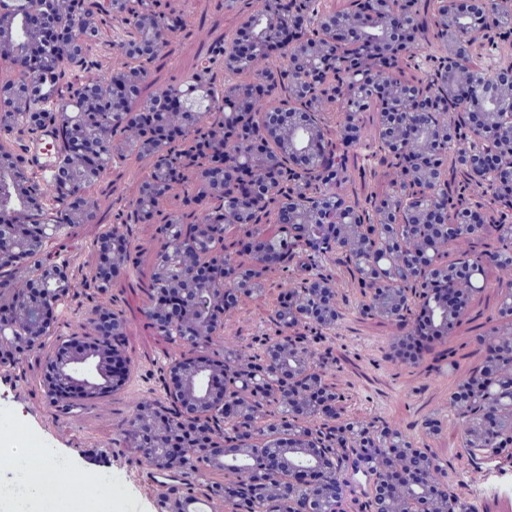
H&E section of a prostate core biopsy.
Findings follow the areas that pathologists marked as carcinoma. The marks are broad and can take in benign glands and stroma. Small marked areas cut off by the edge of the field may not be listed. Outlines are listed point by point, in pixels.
Adenocarcinoma of the prostate, Gleason pattern 4 in about 75% and pattern 3 in about 5% of the tissue.
Cribriform pattern: absent.
Pattern 4:
(7, 368) (77, 310) (168, 346) (222, 337) (241, 302) (233, 234) (278, 170) (267, 102) (359, 96) (430, 0) (0, 0)
(511, 0) (452, 0) (427, 71) (366, 110) (377, 191) (285, 197) (252, 234) (258, 380) (335, 433) (359, 511) (511, 511)
Pattern 3:
(39, 368) (40, 387) (48, 395) (61, 400) (123, 404) (153, 398) (169, 400) (167, 409) (171, 423) (197, 449) (203, 461) (227, 468) (240, 477) (265, 473) (299, 486) (330, 487) (338, 475) (336, 454) (319, 439) (283, 438) (263, 444) (222, 443) (210, 435) (206, 418) (213, 406) (226, 400) (234, 376) (231, 365) (215, 351) (184, 352) (172, 363) (167, 379) (168, 390) (162, 395) (140, 386) (133, 379) (133, 366) (127, 349) (99, 332) (80, 331) (64, 336) (46, 352)